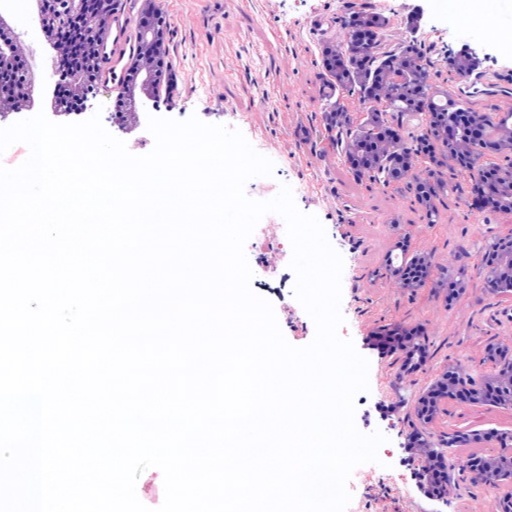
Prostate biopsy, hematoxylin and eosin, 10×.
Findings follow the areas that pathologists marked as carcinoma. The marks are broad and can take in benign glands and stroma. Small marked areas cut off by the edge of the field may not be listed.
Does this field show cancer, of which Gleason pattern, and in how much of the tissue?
Yes: adenocarcinoma of the prostate, Gleason pattern 4.
Pattern 4 in about 55% of the tissue.